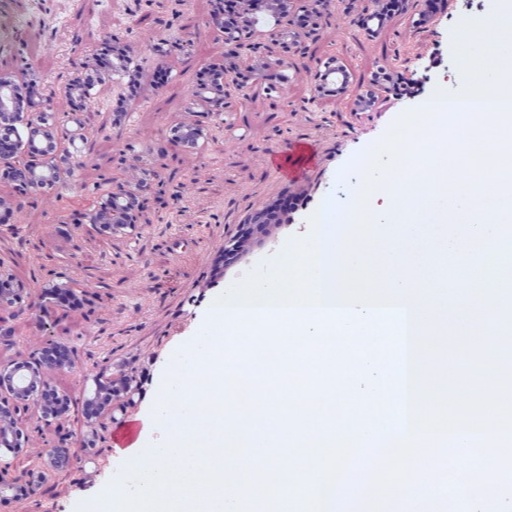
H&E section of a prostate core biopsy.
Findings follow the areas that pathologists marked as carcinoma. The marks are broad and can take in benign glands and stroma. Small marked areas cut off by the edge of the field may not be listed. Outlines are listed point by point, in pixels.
Diagnosis: prostatic adenocarcinoma
Gleason pattern 3: about 15% of the tissue
Gleason pattern 4: about 15% of the tissue
Pattern 3:
66,335 42,336 0,369 0,511 13,511 22,501 37,497 58,475 45,453 45,437 51,425 74,407 71,391 60,375 80,356 76,343
119,30 112,28 96,39 83,65 54,85 24,74 0,74 0,224 11,223 3,228 14,221 22,195 59,185 63,170 58,154 76,159 89,151 91,133 82,116 102,81 119,77 134,59 134,48
Pattern 4:
167,139 177,155 193,156 292,73 422,21 403,33 440,18 429,17 450,3 444,16 456,0 193,0 213,17 215,30 167,115